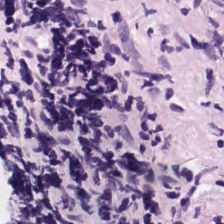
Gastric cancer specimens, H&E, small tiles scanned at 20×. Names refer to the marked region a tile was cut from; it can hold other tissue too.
Region of lymphocyte aggregate.
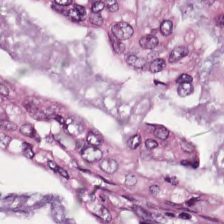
Region of tumor epithelium.